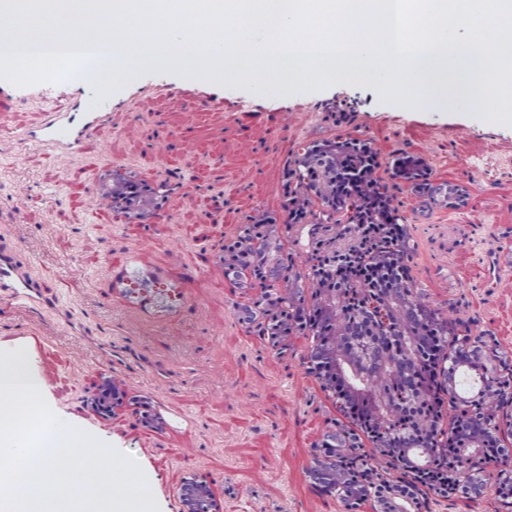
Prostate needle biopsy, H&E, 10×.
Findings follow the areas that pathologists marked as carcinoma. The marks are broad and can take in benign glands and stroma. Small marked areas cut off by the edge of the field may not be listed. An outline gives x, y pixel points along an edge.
Diagnosis: prostatic adenocarcinoma
Gleason pattern 4: about 55% of the tissue
Cribriform pattern: absent.
Pattern 4:
79,386 79,411 88,423 101,425 101,428 114,435 128,432 158,446 172,481 174,510 255,511 255,506 239,486 236,477 225,474 191,475 183,469 170,424 149,393 140,388 132,377 131,365 136,345 127,347 123,360 105,377
129,162 103,166 96,173 90,208 98,221 109,224 136,252 108,277 103,297 112,310 125,312 132,320 132,335 138,335 152,320 196,319 196,301 181,277 163,272 145,253 143,234 147,219 159,206 158,182 145,164
336,104 212,256 234,337 301,421 295,490 332,511 511,511 511,199 485,209 472,171 395,144 374,95